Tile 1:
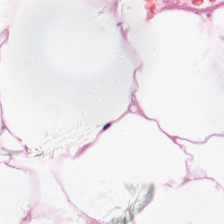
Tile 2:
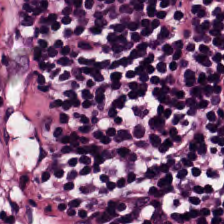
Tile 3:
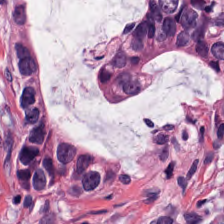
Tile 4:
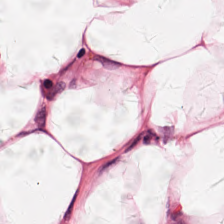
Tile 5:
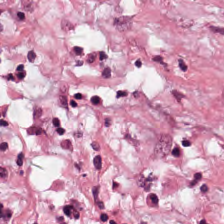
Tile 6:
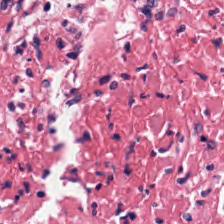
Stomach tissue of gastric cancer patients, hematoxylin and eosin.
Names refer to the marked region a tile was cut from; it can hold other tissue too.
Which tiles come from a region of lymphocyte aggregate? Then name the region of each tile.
Tile 2.
Tile 1: adipose tissue.
Tile 2: lymphocyte aggregate.
Tile 3: tumor epithelium.
Tile 4: adipose tissue.
Tile 5: stroma.
Tile 6: debris.